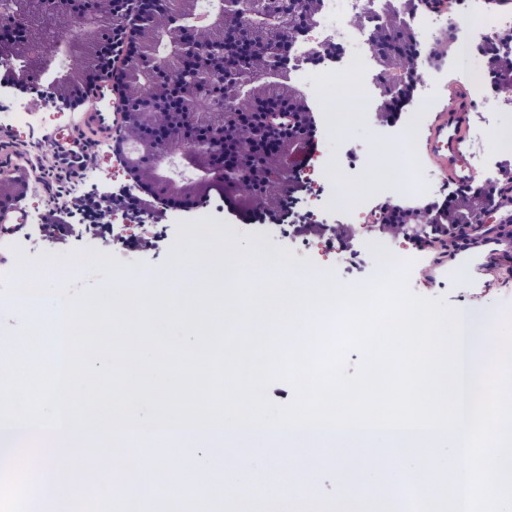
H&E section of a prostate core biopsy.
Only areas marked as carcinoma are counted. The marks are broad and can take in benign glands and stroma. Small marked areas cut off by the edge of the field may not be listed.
Adenocarcinoma, Gleason pattern 4 in about 50% of the tissue.
There is a cribriform component.